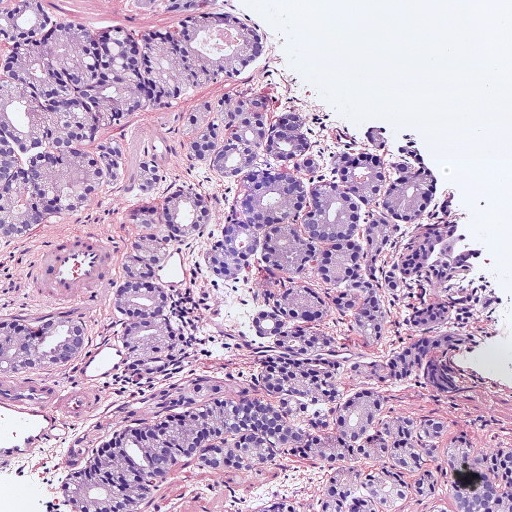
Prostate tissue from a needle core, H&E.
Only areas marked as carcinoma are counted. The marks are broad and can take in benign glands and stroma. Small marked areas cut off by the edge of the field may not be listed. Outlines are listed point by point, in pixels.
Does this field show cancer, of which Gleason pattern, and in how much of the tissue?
Yes: adenocarcinoma of the prostate, Gleason pattern 3.
Pattern 3 in about 20% of the tissue.
Pattern 3:
431,172 415,162 381,160 356,152 329,175 302,179 289,167 310,153 309,138 267,130 259,162 237,176 228,202 220,201 202,184 185,179 173,182 162,200 162,211 176,232 200,243 212,264 209,278 193,294 184,296 169,294 161,284 144,279 117,284 105,305 123,317 109,343 127,358 176,356 186,348 189,318 206,289 239,279 253,287 243,324 256,340 274,348 272,352 300,359 329,354 334,345 328,336 290,323 269,305 266,288 286,273 308,270 320,242 359,233 369,202 379,204 394,219 407,223 422,219 437,193
444,426 416,411 386,419 379,399 357,389 306,444 303,502 291,509 271,501 254,511 389,511 414,495 415,473 441,453